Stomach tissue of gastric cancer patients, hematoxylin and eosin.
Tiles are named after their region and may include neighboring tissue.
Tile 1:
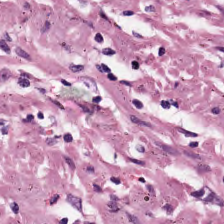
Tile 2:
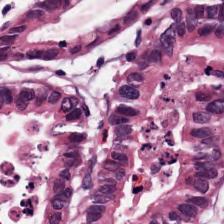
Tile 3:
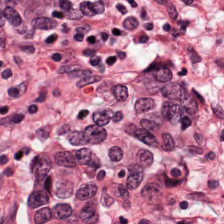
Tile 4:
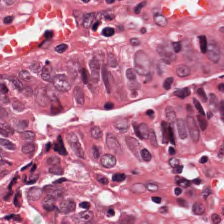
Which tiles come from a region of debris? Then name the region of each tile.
None of them.
Tile 1: stroma.
Tile 2: tumor epithelium.
Tile 3: tumor epithelium.
Tile 4: tumor epithelium.